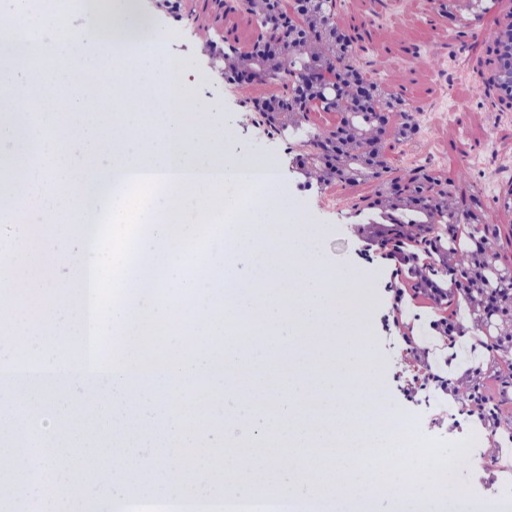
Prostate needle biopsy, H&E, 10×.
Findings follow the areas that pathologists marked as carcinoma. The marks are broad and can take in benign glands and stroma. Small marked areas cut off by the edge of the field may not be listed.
Adenocarcinoma, Gleason pattern 4 in about 70% of the tissue.
Cribriform pattern: absent.